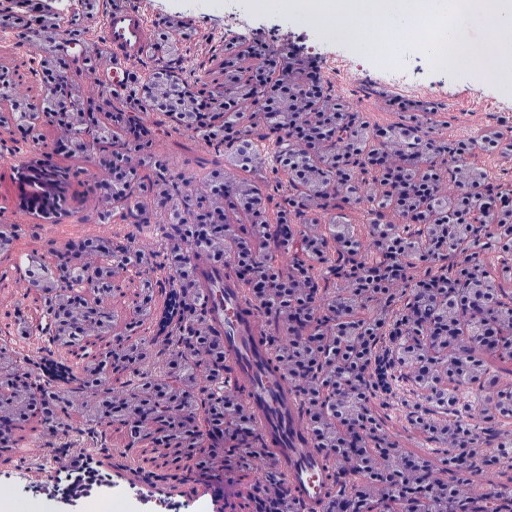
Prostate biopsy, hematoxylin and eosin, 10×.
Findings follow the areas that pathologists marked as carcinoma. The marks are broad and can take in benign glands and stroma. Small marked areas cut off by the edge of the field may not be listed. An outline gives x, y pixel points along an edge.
Diagnosis: adenocarcinoma
Gleason pattern 5: nearly all of the tissue
Pattern 5:
0,0 0,472 187,482 221,511 511,511 511,109 114,1